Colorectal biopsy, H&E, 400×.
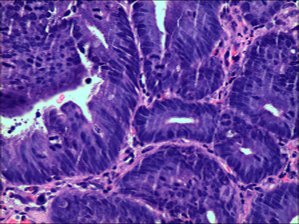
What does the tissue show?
Adenocarcinoma.